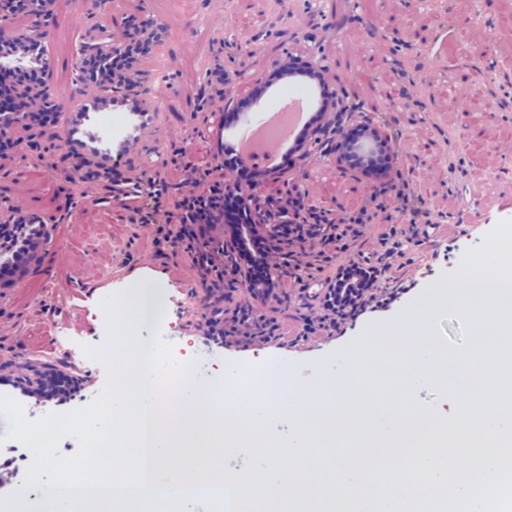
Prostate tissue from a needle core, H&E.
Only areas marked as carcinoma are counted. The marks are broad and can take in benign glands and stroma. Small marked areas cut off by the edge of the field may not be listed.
Benign prostatic tissue; no carcinoma.